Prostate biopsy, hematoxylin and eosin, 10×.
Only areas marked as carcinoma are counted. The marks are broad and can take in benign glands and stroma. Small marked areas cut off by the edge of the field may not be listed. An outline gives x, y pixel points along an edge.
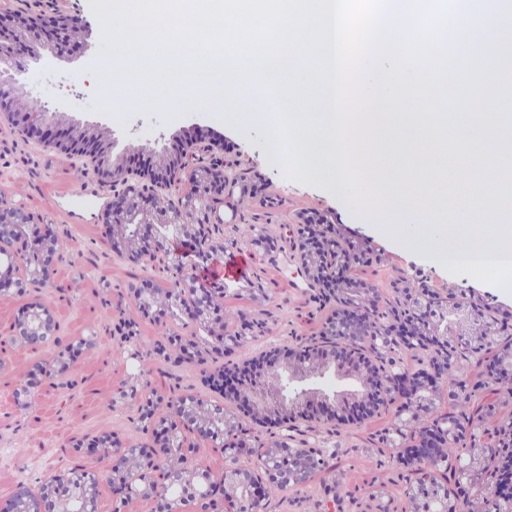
Diagnosis: prostatic adenocarcinoma
Gleason pattern 4: about 65% of the tissue
Pattern 4:
0,353 0,389 25,414 113,346 124,382 106,417 134,421 124,437 84,441 81,455 100,459 23,486 0,511 352,511 361,429 253,425 217,403 204,373 279,349 362,349 381,317 378,353 406,397 393,395 368,439 410,484 374,511 511,511 491,481 511,434 511,313 376,239 351,245 357,279 377,292 346,275 346,233 331,206 240,157 191,168 168,193 108,197 101,234 130,281 124,309 69,333 33,368
0,145 0,158 10,193 0,206 0,301 24,305 35,302 46,293 51,273 50,247 59,243 60,233 53,222 37,214 25,201 16,173